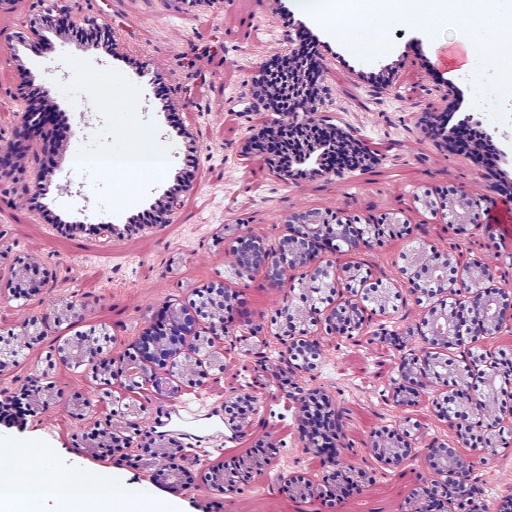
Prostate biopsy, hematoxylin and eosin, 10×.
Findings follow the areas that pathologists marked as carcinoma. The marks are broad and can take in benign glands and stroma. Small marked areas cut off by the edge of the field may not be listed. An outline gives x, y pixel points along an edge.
Diagnosis: adenocarcinoma
Gleason pattern 4: about 40% of the tissue
Cribriform pattern: absent.
Pattern 4:
506,276 475,248 423,235 408,210 293,207 271,223 273,240 235,232 215,248 225,272 281,297 263,322 246,324 233,289 201,277 155,298 129,331 110,316 75,324 44,352 79,382 53,421 74,451 178,498 195,486 201,454 143,432 142,411 156,402 215,405 253,435 203,471 210,499 243,506 281,494 307,511 350,509 413,471 428,426 485,459 511,453